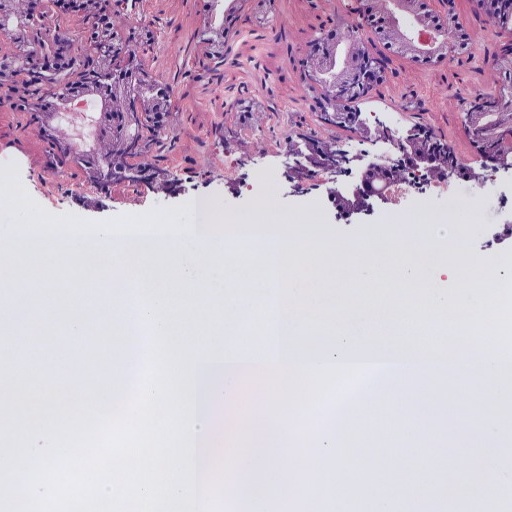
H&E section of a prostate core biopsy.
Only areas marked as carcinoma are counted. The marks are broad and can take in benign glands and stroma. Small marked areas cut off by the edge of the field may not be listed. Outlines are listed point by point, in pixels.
Diagnosis: adenocarcinoma of the prostate
Gleason pattern 4: about 65% of the tissue
No cribriform glands.
Pattern 4:
(0, 0) (0, 112) (28, 122) (73, 192) (170, 185) (161, 164) (185, 135) (176, 103) (189, 85) (234, 147) (272, 155) (246, 57) (297, 11) (295, 74) (331, 133) (361, 125) (357, 101) (386, 77) (481, 58) (487, 83) (460, 103) (456, 141) (483, 161) (511, 155) (511, 0)